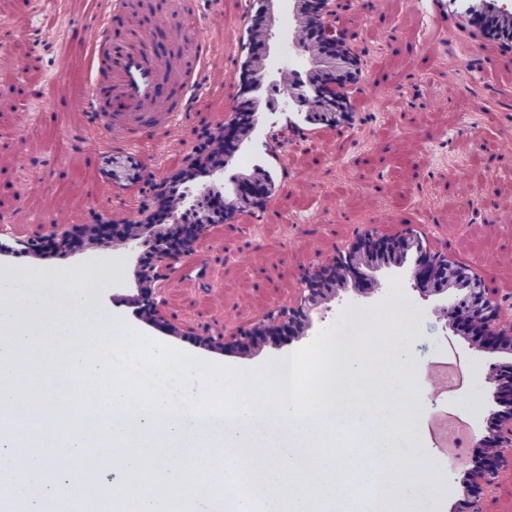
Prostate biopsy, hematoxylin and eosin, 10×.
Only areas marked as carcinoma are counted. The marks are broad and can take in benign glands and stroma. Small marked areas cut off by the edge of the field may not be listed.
No carcinoma. Benign prostate.